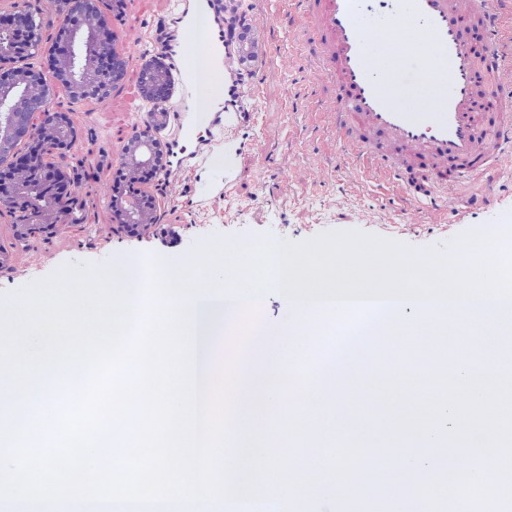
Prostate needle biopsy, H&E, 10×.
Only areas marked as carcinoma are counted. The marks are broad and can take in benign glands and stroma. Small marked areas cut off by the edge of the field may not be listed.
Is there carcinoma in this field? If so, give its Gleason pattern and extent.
Yes: adenocarcinoma of the prostate, Gleason pattern 3.
Pattern 3 in about 35% of the tissue.